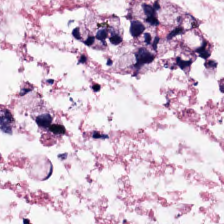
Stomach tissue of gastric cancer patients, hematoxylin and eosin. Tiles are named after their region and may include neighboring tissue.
Tissue type: debris.
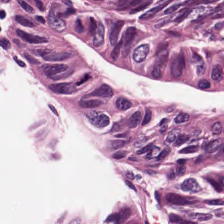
Tissue type: tumor epithelium.
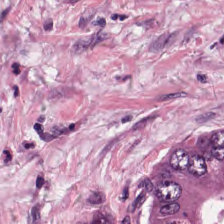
Tissue type: stroma.
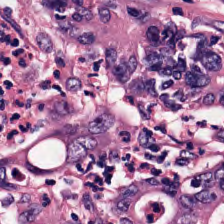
Tissue type: tumor epithelium.